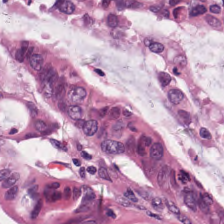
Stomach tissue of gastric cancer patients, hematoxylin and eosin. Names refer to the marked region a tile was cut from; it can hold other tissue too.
Tissue type: tumor epithelium.